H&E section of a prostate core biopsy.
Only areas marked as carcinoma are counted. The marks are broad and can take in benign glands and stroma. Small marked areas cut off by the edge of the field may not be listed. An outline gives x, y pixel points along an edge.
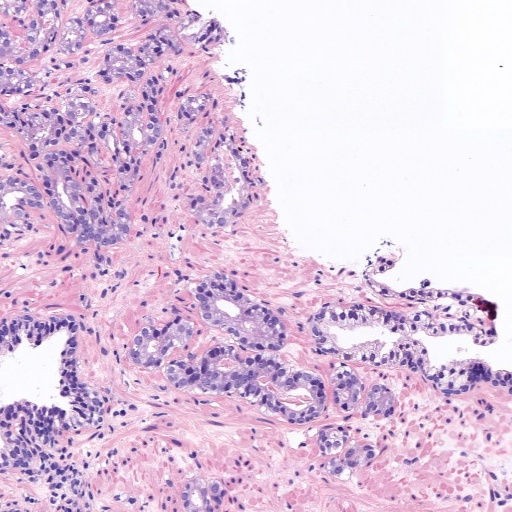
Prostatic adenocarcinoma, Gleason pattern 3 in about 20% of the tissue.
Pattern 3:
(123, 327) (117, 343) (134, 375) (273, 444) (312, 472) (340, 482) (360, 479) (383, 457) (377, 424) (397, 412) (394, 384) (351, 362) (298, 359) (287, 307) (269, 280) (231, 252) (191, 258) (181, 296)